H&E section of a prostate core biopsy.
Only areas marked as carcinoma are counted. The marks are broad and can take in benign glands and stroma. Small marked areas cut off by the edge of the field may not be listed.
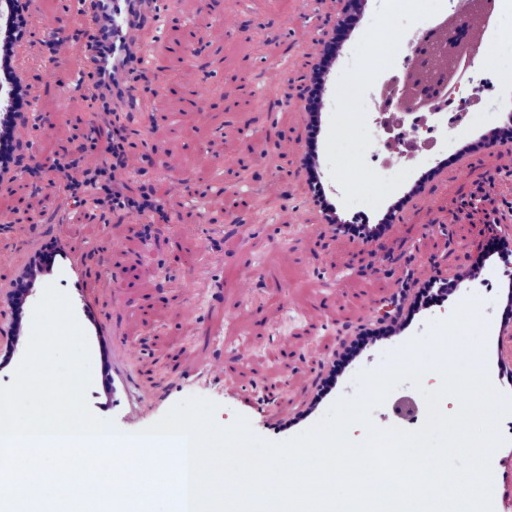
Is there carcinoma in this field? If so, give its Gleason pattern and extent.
No carcinoma. Benign prostate.